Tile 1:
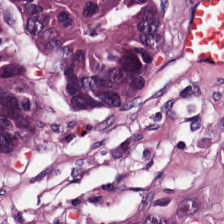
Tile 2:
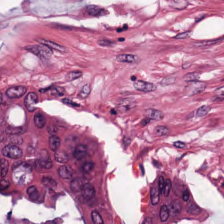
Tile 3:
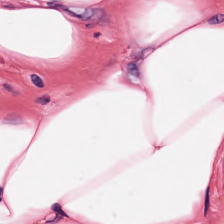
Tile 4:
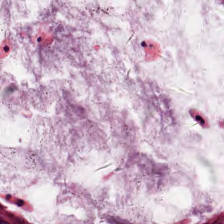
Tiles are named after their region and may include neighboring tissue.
Gastric cancer specimens, H&E, small tiles scanned at 20×.
Tile 1: tumor epithelium.
Tile 2: tumor epithelium.
Tile 3: adipose tissue.
Tile 4: mucus.